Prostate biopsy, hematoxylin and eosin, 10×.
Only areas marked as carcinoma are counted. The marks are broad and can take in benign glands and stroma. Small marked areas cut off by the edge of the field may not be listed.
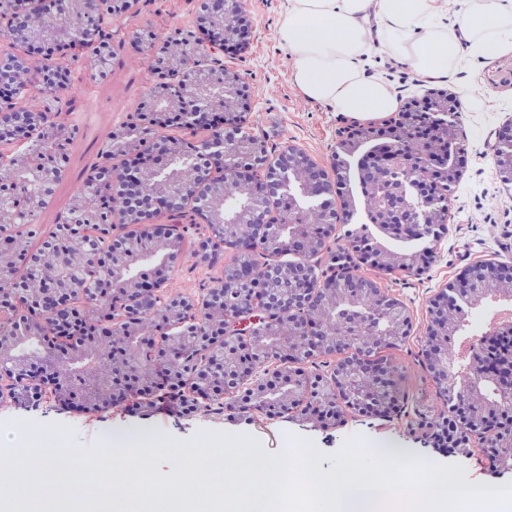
Prostatic adenocarcinoma, Gleason pattern 4 in nearly all of the tissue.
Cribriform pattern: absent.